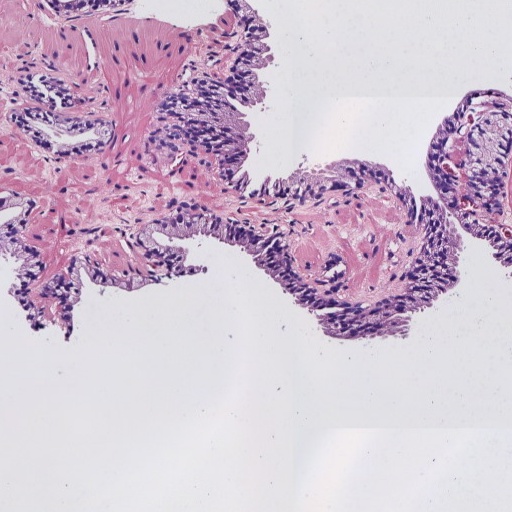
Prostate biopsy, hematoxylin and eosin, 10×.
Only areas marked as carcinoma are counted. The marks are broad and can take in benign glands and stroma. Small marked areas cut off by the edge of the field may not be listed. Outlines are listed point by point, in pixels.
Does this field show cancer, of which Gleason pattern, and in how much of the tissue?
No carcinoma. Benign prostate.